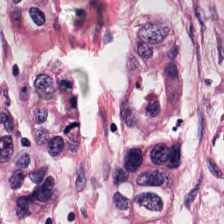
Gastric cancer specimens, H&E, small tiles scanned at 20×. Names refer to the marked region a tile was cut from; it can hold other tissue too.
Tumor epithelium.
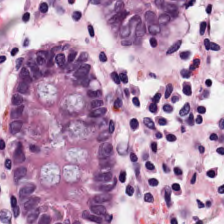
Normal mucosa.
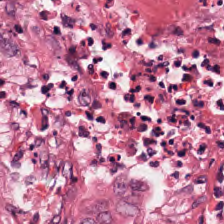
Debris.
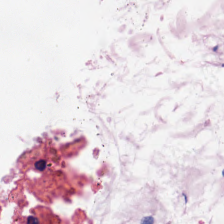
Mucus.
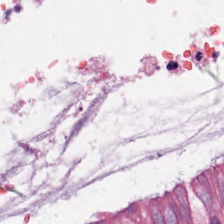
Mucus.
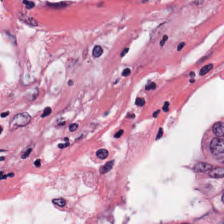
Stroma.